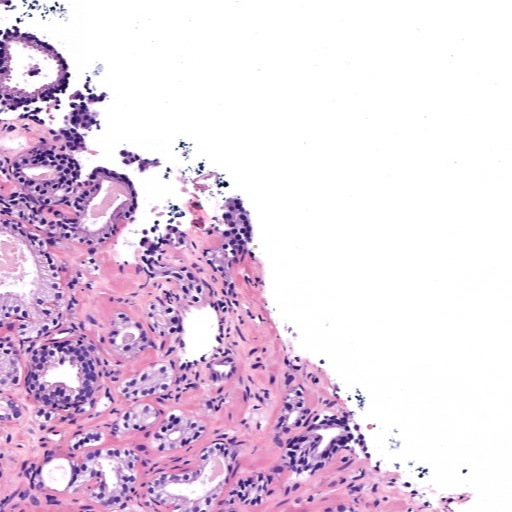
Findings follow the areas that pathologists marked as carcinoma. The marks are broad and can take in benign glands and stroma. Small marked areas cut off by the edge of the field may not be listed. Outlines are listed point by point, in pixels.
Prostate tissue from a needle core, H&E.
Adenocarcinoma, Gleason pattern 3 in about 15% of the tissue.
Pattern 3:
4,215 0,217 0,328 16,341 37,341 52,334 64,320 64,271 46,238 30,225
182,314 160,299 152,299 147,304 143,323 130,310 112,310 106,335 108,346 120,360 140,360 148,348 161,349 184,330
117,416 115,429 123,443 143,453 140,472 151,500 173,511 219,508 239,467 230,442 212,434 220,438 209,440 206,432 211,427 201,429 167,410 177,407 162,413 154,404 135,401